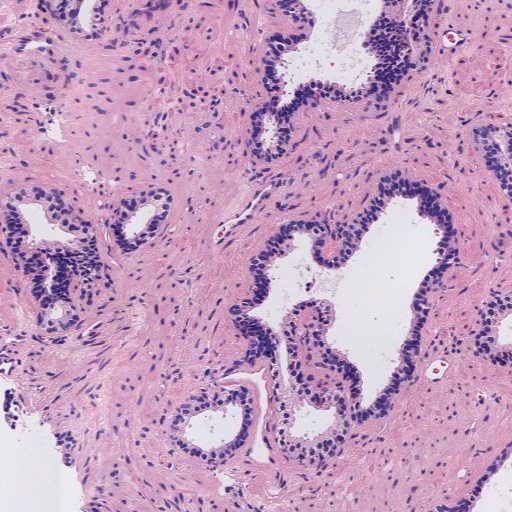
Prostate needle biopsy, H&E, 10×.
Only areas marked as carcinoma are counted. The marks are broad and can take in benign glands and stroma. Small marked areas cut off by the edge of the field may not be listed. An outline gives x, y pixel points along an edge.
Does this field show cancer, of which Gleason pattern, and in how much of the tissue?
Benign prostatic tissue; no carcinoma.